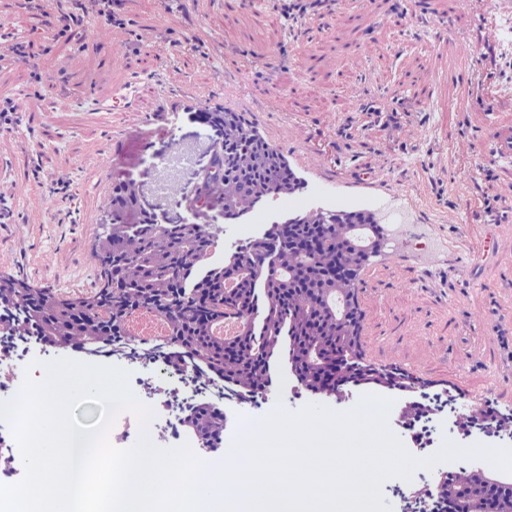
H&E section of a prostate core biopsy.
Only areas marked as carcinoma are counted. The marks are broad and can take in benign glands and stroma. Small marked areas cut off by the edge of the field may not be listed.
Diagnosis: prostatic adenocarcinoma
Gleason pattern 4: about 35% of the tissue
Cribriform glands are present.